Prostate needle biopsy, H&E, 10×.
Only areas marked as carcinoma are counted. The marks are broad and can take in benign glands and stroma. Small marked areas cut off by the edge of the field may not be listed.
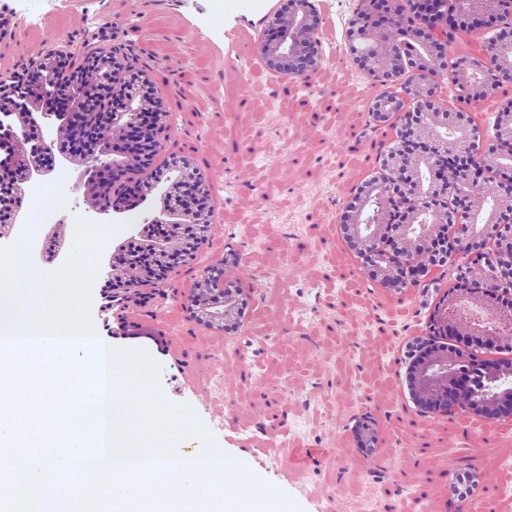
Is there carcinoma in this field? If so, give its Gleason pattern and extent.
Yes: adenocarcinoma of the prostate, Gleason pattern 3.
Pattern 3 in about 40% of the tissue.